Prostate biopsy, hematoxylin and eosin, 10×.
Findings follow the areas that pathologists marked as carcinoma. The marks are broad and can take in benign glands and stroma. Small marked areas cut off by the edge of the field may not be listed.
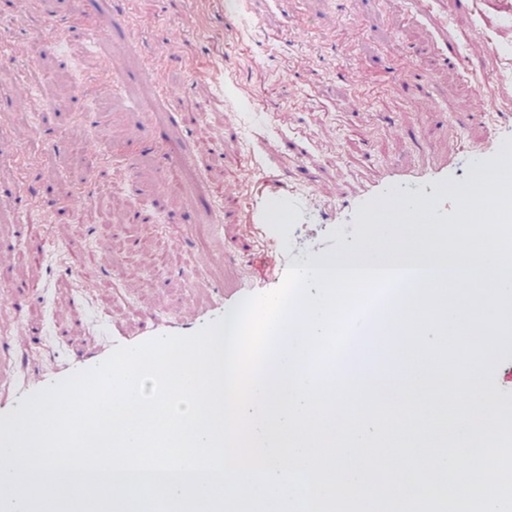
Benign prostatic tissue; no carcinoma.